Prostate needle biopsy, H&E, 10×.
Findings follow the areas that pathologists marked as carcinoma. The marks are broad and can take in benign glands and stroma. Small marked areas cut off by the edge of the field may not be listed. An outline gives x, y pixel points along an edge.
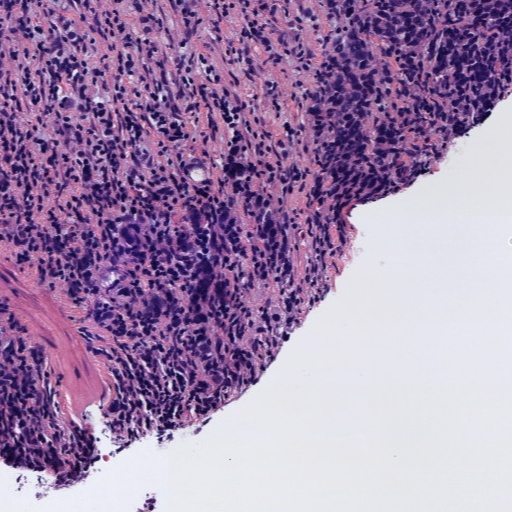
Prostatic adenocarcinoma, Gleason pattern 5 in nearly all of the tissue.
Pattern 5:
(0, 307) (0, 469) (12, 472) (18, 493) (30, 493) (39, 503) (84, 484) (96, 465) (106, 465) (97, 457) (92, 421) (41, 363) (24, 328)
(0, 0) (6, 223) (56, 326) (202, 432) (339, 290) (357, 210) (511, 103) (511, 0)